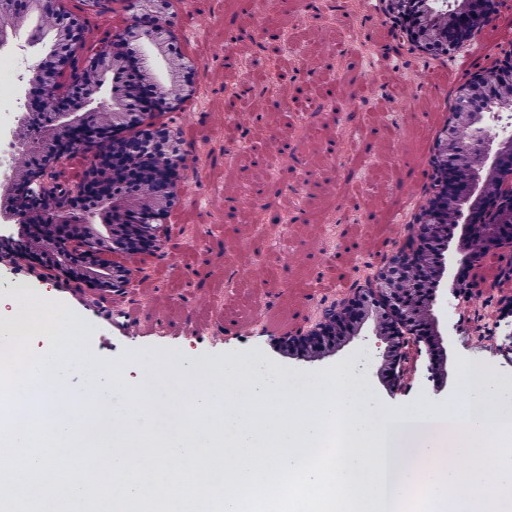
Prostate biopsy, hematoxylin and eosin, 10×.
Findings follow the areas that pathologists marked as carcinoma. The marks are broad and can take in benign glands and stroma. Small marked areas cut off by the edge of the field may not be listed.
No carcinoma. Benign prostate.